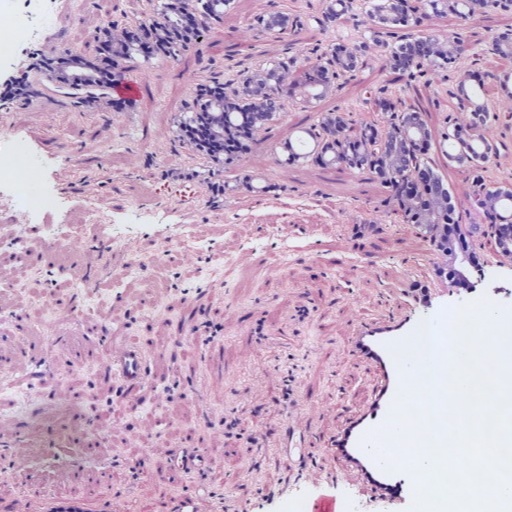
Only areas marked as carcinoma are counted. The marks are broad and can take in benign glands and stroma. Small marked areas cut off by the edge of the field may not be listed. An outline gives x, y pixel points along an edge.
Prostate biopsy, hematoxylin and eosin, 10×.
Diagnosis: adenocarcinoma of the prostate
Gleason pattern 4: about 35% of the tissue
Cribriform pattern: absent.
Pattern 4:
18,73 127,92 194,157 243,157 253,198 355,192 454,285 511,273 511,0 151,0